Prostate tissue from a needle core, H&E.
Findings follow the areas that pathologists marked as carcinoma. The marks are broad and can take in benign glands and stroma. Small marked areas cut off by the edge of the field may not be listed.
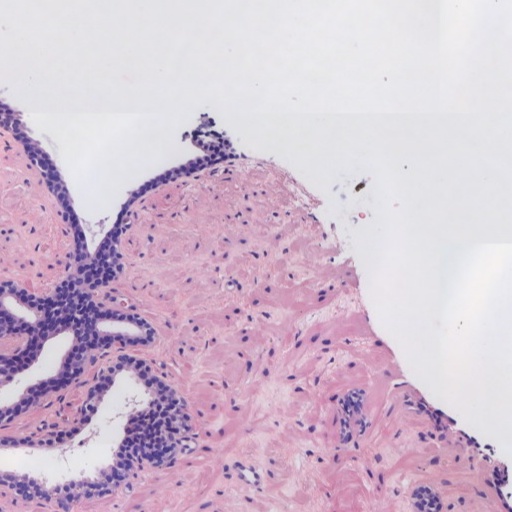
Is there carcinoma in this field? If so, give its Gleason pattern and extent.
Benign prostatic tissue; no carcinoma.